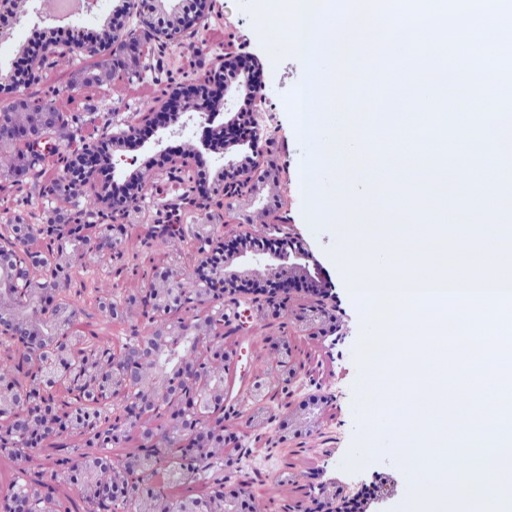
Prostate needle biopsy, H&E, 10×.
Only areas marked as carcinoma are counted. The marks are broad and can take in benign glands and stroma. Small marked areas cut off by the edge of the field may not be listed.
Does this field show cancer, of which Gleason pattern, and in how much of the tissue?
Yes: adenocarcinoma, Gleason pattern 4.
Pattern 4 in about 55% of the tissue.